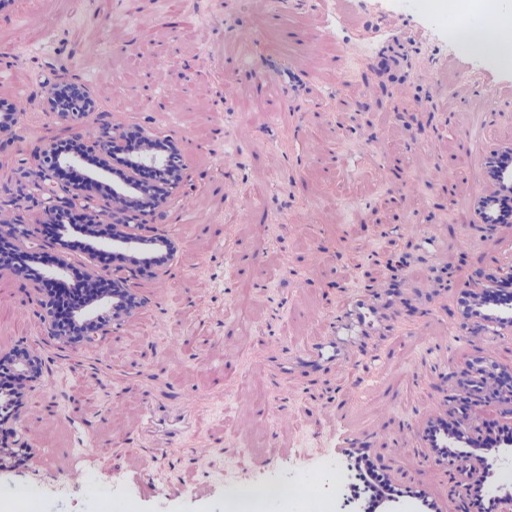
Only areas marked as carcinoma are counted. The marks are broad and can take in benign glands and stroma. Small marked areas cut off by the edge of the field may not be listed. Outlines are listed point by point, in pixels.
H&E section of a prostate core biopsy.
Benign prostatic tissue; no carcinoma.